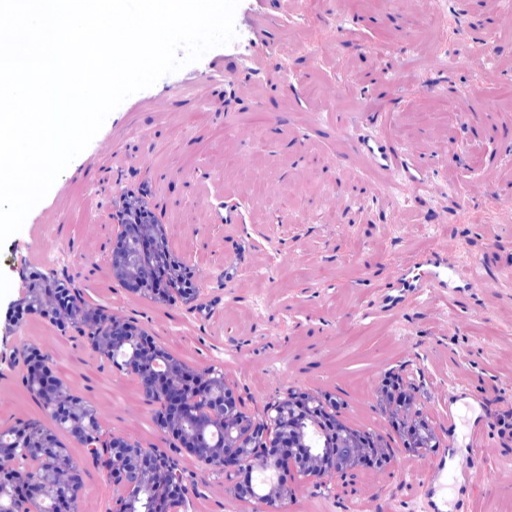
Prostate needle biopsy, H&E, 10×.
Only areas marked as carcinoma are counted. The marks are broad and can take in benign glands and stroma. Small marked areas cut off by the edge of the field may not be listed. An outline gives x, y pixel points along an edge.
Prostatic adenocarcinoma, Gleason pattern 4 in about 30% of the tissue.
Cribriform pattern: absent.
Pattern 4:
22,263 23,291 12,316 22,340 20,385 39,417 0,434 0,511 77,511 91,466 103,489 129,487 103,511 189,511 190,488 202,471 208,484 229,487 241,506 287,511 301,502 302,489 364,468 381,474 405,459 432,462 441,453 441,434 426,410 437,391 416,356 390,367 377,395 379,420 356,428 341,419 353,411 349,402 301,384 286,388 259,416 242,416 217,366 192,370 147,330 145,315 158,304 196,315 200,265 175,252 148,174 120,196 106,298 95,299 42,259